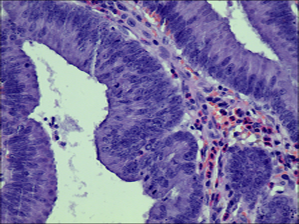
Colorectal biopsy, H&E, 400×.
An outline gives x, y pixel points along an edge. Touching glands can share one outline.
Glands:
(2, 0) (0, 129) (13, 181) (0, 189) (0, 223) (203, 223) (196, 140) (171, 131) (180, 89) (158, 60) (71, 0)
(143, 0) (190, 62) (269, 100) (298, 147) (298, 17) (288, 0)
(231, 146) (231, 156) (225, 166) (226, 188) (253, 200) (265, 189) (271, 171) (270, 160) (261, 148)
(297, 209) (290, 198) (285, 195) (276, 196) (270, 202) (258, 207) (255, 220) (256, 223) (298, 223)
This is high-grade dysplasia (intraepithelial neoplasia).